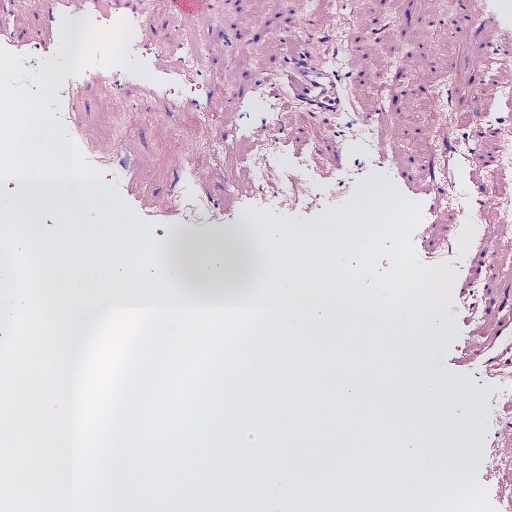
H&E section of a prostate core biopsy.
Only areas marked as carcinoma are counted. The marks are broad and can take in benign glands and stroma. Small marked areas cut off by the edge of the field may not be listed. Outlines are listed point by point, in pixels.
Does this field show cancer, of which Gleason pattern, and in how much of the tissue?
No carcinoma. Benign prostate.